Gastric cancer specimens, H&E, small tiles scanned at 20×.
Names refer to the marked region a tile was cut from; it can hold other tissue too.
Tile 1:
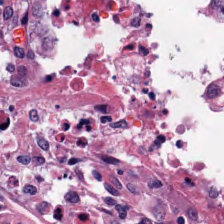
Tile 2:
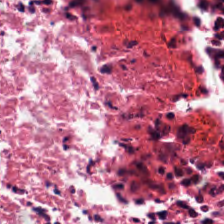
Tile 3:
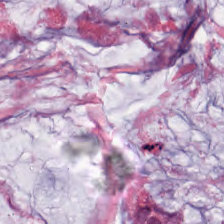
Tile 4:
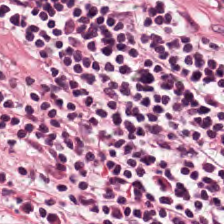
Tile 1: debris.
Tile 2: debris.
Tile 3: mucin.
Tile 4: lymphocyte aggregate.